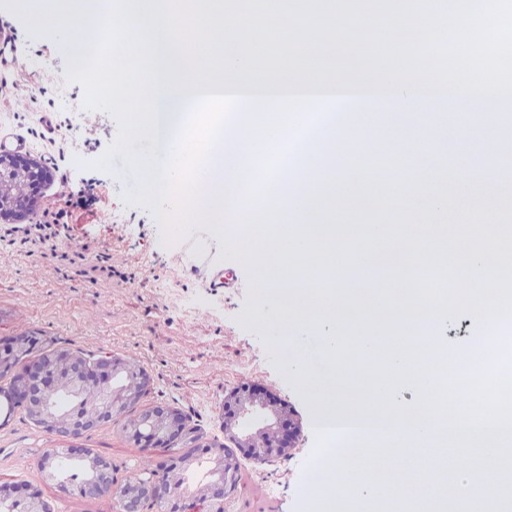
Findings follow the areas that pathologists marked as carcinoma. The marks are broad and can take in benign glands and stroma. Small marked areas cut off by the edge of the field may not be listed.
Prostate biopsy, hematoxylin and eosin, 10×.
Diagnosis: adenocarcinoma
Gleason pattern 3: about 55% of the tissue